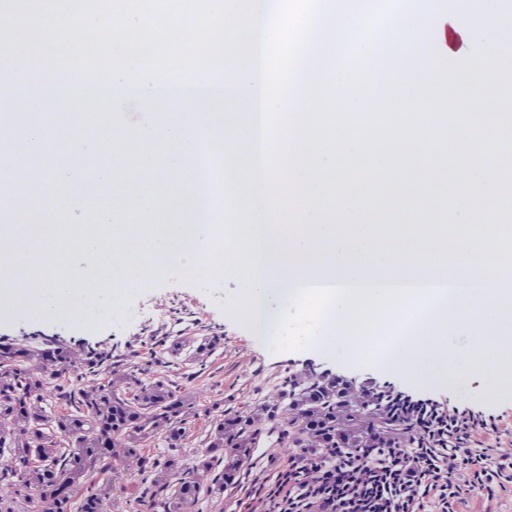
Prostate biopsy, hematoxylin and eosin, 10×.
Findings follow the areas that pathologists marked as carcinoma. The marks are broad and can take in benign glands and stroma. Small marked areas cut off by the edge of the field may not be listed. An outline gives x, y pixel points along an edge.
Adenocarcinoma, Gleason pattern 5 in about 75% of the tissue.
Pattern 5:
0,357 0,511 511,511 511,455 183,366